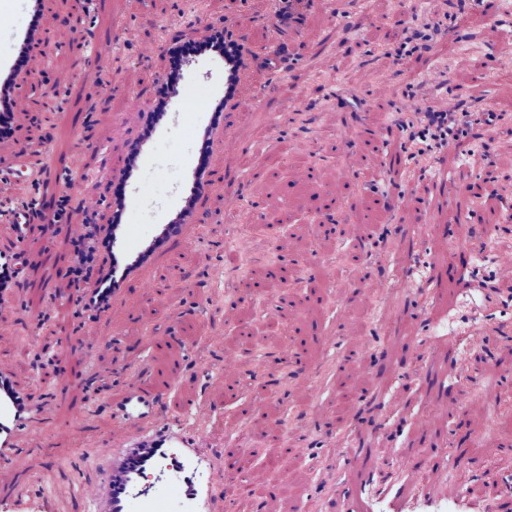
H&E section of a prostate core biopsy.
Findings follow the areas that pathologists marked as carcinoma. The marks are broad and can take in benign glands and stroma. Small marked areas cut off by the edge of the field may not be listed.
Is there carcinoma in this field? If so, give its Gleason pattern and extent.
Benign prostatic tissue; no carcinoma.